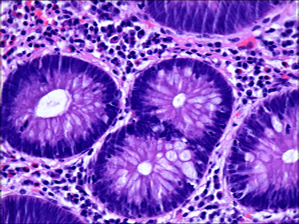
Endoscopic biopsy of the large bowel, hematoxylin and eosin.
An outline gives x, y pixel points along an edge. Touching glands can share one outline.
Glands:
(45, 55) (19, 64) (3, 84) (0, 137) (35, 156) (64, 158) (104, 133) (119, 108) (120, 92) (97, 66)
(0, 200) (0, 223) (81, 223) (48, 200) (26, 195) (6, 196)
(209, 62) (174, 57) (135, 79) (130, 106) (138, 120) (107, 135) (93, 166) (93, 193) (111, 211) (164, 211) (198, 183) (234, 100)
(135, 0) (157, 22) (177, 33) (220, 34) (251, 25) (279, 3) (279, 0)
(298, 89) (247, 117) (231, 147) (227, 183) (245, 206) (298, 206)
The findings are those of low-grade intraepithelial neoplasia.